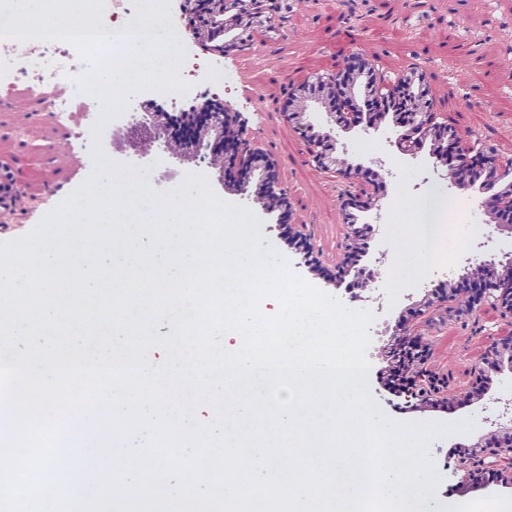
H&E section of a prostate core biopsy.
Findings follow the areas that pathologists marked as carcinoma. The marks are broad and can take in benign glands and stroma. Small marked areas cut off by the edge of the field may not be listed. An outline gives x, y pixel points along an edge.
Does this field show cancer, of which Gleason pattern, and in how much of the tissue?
No carcinoma. Benign prostate.